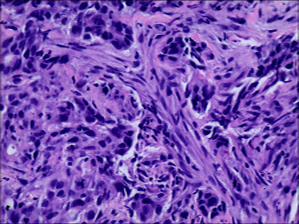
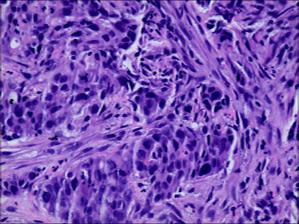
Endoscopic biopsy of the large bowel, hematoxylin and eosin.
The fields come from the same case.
Diagnosis: adenocarcinoma.